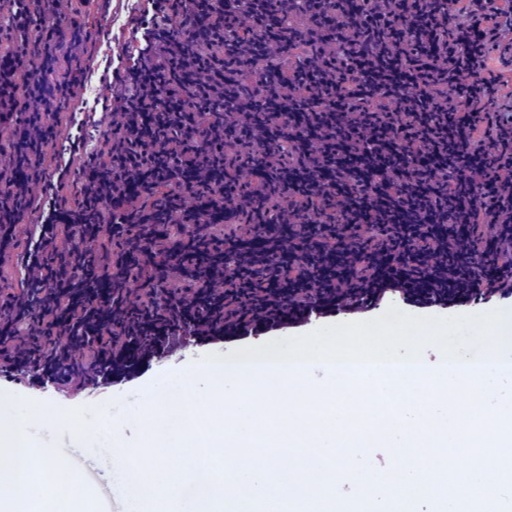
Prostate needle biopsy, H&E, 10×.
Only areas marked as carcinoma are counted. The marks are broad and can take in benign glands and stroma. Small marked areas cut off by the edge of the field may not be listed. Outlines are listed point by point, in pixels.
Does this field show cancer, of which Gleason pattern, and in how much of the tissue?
Yes: prostatic adenocarcinoma, Gleason pattern 5.
Pattern 5 in nearly all of the tissue.
Pattern 5:
0,374 107,392 511,285 511,0 147,0 0,295
0,0 0,144 5,137 5,114 11,109 19,124 23,154 32,163 40,163 57,141 70,111 76,65 74,37 65,17 64,0